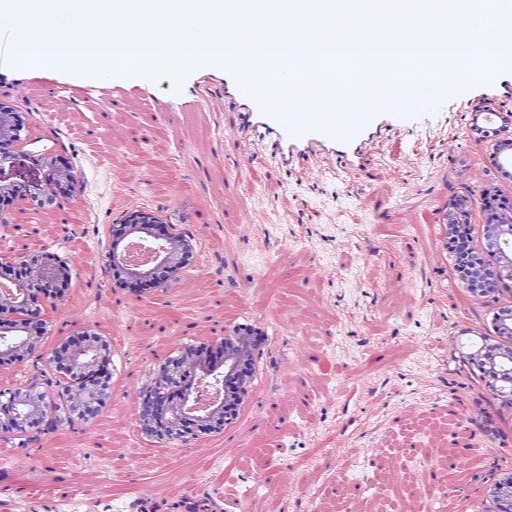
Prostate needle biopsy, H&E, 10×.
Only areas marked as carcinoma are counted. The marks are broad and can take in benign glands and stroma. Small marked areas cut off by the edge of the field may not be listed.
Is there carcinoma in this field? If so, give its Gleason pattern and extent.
Yes: prostatic adenocarcinoma, Gleason pattern 3.
Pattern 3 in about 55% of the tissue.